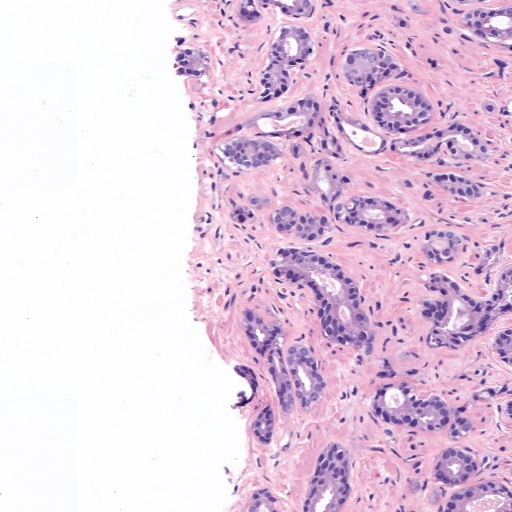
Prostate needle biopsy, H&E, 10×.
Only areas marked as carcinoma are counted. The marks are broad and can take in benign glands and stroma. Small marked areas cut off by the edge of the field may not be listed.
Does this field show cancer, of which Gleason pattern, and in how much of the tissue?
Yes: adenocarcinoma of the prostate, Gleason pattern 3.
Pattern 3 in about 55% of the tissue.